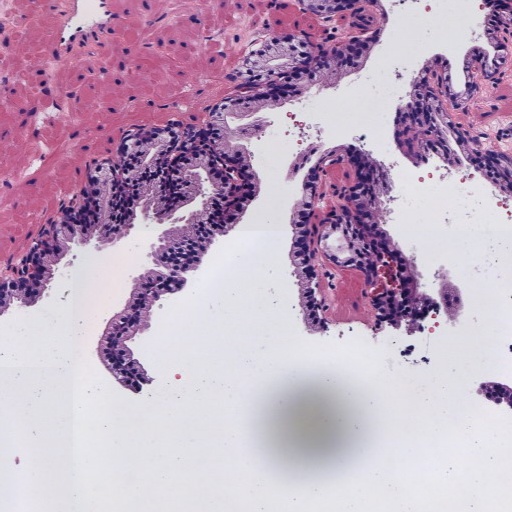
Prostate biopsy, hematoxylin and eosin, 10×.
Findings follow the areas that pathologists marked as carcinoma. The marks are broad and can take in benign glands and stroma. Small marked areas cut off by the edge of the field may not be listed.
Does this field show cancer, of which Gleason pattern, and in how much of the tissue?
No carcinoma. Benign prostate.